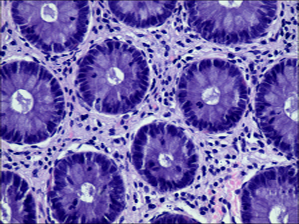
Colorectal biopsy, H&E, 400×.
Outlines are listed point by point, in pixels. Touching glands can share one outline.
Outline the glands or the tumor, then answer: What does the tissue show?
Glands:
0,65 0,137 25,143 45,139 63,111 63,95 56,79 34,62
0,171 0,223 36,223 35,207 27,184 12,172
11,0 13,19 20,27 22,39 31,46 57,52 71,50 81,41 87,27 87,0
68,151 56,161 51,208 57,220 111,223 124,206 124,187 116,165 96,152
117,40 93,47 79,64 78,82 83,99 90,105 94,101 99,111 108,114 128,111 142,99 147,86 148,69 141,53 131,44
108,4 127,25 149,27 161,24 173,10 176,0 108,0
144,125 131,146 131,160 142,178 159,191 174,191 189,184 197,167 197,155 190,139 180,127 165,123
193,61 182,72 178,102 185,118 205,133 222,132 234,126 247,97 242,75 234,64 223,59
184,0 189,25 207,40 224,44 258,37 273,17 276,0
298,169 285,166 258,171 242,192 243,223 298,223
283,60 257,86 255,111 271,143 298,158 298,60
Benign colorectal glands without dysplasia.